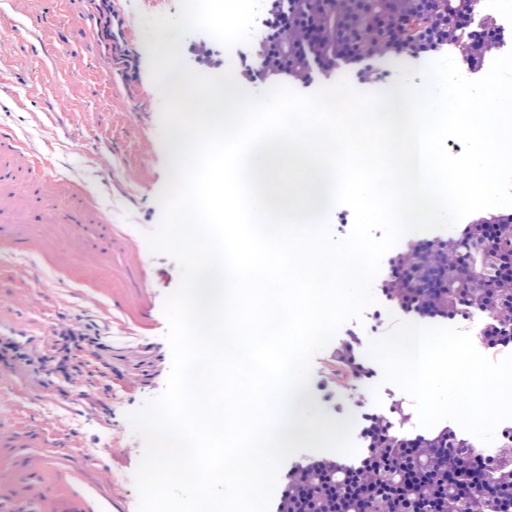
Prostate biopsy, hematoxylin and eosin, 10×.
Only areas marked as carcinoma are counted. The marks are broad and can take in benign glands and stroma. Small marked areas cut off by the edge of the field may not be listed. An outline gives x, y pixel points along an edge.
Prostatic adenocarcinoma, Gleason pattern 4 in about 10% of the tissue.
No cribriform glands.
Pattern 4:
511,472 503,479 492,479 476,468 454,439 444,436 434,442 377,448 362,463 313,460 287,479 279,511 483,511 490,506 511,510